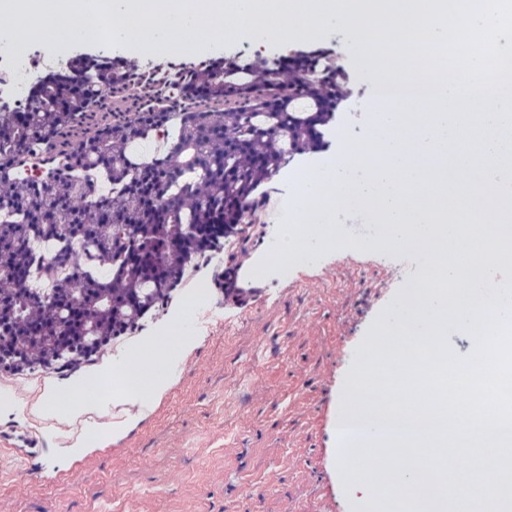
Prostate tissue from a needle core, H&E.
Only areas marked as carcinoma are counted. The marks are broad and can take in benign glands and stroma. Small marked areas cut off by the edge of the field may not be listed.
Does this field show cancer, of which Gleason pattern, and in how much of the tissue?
Yes: adenocarcinoma, Gleason pattern 4.
Pattern 4 in about 50% of the tissue.
There is a cribriform component.